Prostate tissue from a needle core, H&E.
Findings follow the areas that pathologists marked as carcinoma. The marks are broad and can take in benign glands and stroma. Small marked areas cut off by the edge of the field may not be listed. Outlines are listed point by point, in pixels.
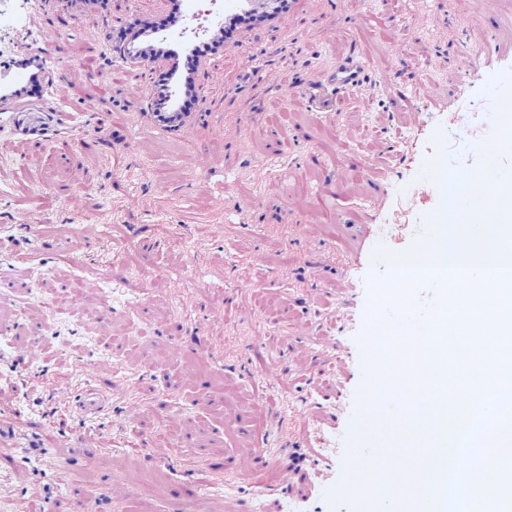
No carcinoma. Benign prostate.